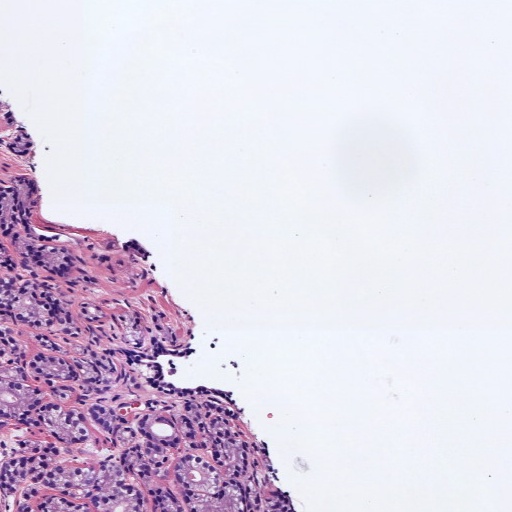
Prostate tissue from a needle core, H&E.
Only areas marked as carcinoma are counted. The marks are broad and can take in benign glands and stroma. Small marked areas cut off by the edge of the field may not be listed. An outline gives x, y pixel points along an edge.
Diagnosis: prostatic adenocarcinoma
Gleason pattern 4: about 15% of the tissue
No cribriform glands.
Pattern 4:
0,433 0,511 155,511 140,481 101,450